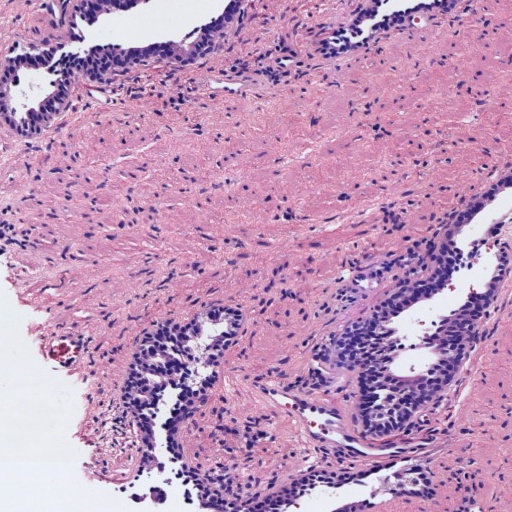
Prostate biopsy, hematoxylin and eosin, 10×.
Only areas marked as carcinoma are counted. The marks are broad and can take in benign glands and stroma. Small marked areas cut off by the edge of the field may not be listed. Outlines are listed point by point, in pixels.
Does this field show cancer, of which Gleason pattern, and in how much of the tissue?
No carcinoma. Benign prostate.